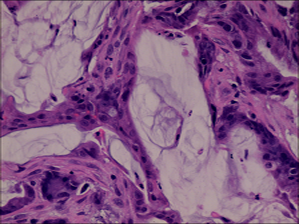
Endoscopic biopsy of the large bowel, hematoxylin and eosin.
Impression: adenocarcinoma.